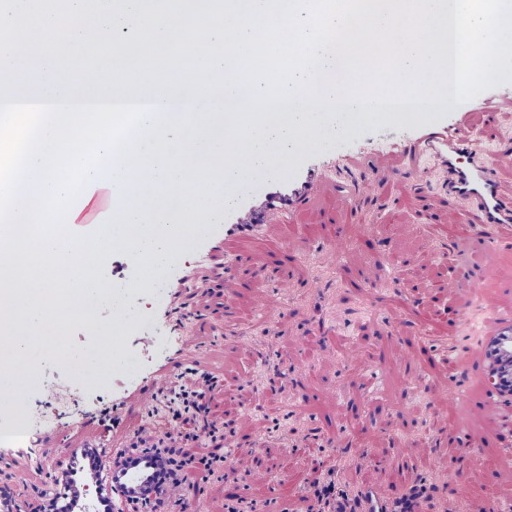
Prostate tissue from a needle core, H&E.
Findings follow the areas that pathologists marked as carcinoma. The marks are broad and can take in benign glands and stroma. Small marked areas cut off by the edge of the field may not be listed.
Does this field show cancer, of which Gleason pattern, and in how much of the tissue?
No carcinoma. Benign prostate.